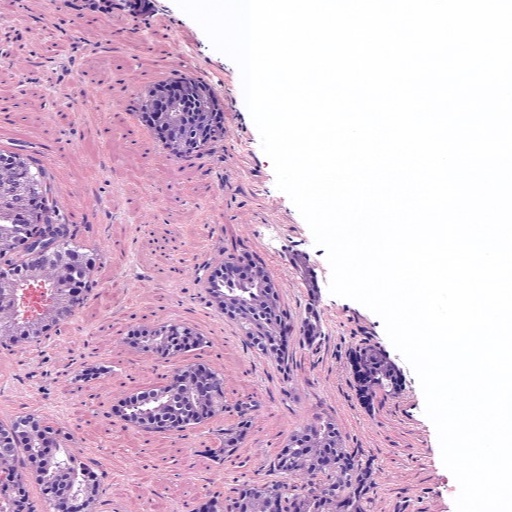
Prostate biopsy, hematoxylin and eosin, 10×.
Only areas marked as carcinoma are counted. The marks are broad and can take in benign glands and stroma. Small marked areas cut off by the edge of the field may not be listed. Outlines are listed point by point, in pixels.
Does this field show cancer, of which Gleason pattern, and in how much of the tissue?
Yes: prostatic adenocarcinoma, Gleason pattern 4.
Pattern 4 in about 40% of the tissue.
Pattern 4:
0,420 0,511 27,511 20,484 25,469 35,476 54,510 92,511 104,497 102,478 95,466 62,439 50,420 34,409 10,415 5,427
0,140 0,352 17,357 51,343 79,315 102,256 64,231 60,183 45,160
120,332 120,346 161,365 162,385 137,387 113,401 109,415 118,431 136,437 200,431 216,443 190,452 190,460 212,460 223,478 184,511 373,511 365,493 379,463 354,453 343,413 312,390 296,356 288,304 263,262 216,258 203,283 208,307 227,323 214,334 177,321
150,79 144,84 137,116 169,154 191,159 199,150 227,139 224,110 209,82 184,73